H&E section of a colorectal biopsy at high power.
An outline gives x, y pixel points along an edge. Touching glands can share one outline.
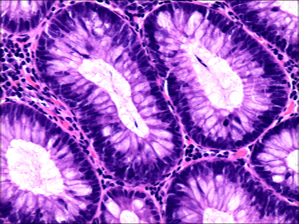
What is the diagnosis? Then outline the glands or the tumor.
Low-grade intraepithelial neoplasia.
Epithelium:
(0, 23) (13, 31) (36, 27) (50, 6) (49, 0) (2, 0) (0, 2)
(0, 105) (0, 217) (11, 223) (85, 223) (95, 212) (99, 186) (78, 144) (36, 109)
(74, 3) (40, 36) (40, 74) (116, 174) (153, 183) (182, 152) (177, 118) (134, 31) (103, 6)
(104, 195) (99, 223) (158, 223) (156, 207) (143, 193) (128, 193) (116, 184)
(164, 4) (144, 21) (145, 38) (187, 133) (208, 147) (247, 144) (286, 102) (282, 68) (232, 20) (188, 2)
(298, 206) (263, 190) (242, 159) (201, 161) (182, 169) (169, 187) (166, 223) (298, 223)
(229, 0) (249, 30) (298, 60) (298, 0)
(256, 142) (250, 161) (268, 184) (298, 200) (298, 114)